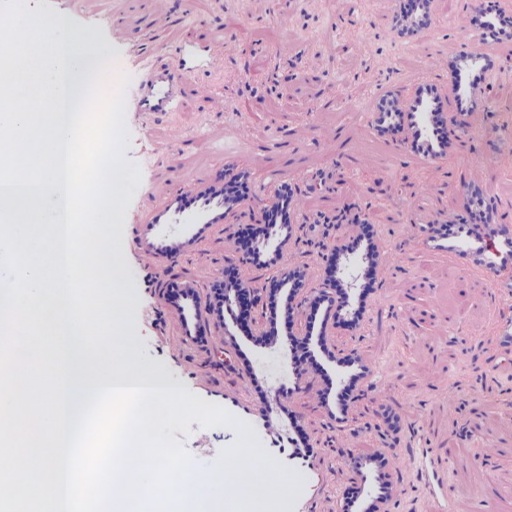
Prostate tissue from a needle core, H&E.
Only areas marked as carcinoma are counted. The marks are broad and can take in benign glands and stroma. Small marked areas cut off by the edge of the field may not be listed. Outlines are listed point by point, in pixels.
Benign prostatic tissue; no carcinoma.